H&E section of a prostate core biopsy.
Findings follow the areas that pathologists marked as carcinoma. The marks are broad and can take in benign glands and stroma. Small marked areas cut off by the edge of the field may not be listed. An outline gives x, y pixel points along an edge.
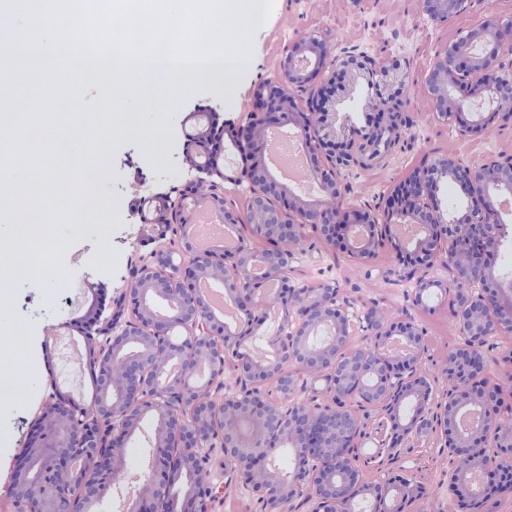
Adenocarcinoma, Gleason pattern 3 in nearly all of the tissue.
Pattern 3:
(511, 0) (293, 2) (247, 122) (216, 104) (177, 121) (192, 189) (158, 207) (125, 293) (40, 328) (45, 421) (2, 511) (507, 495)